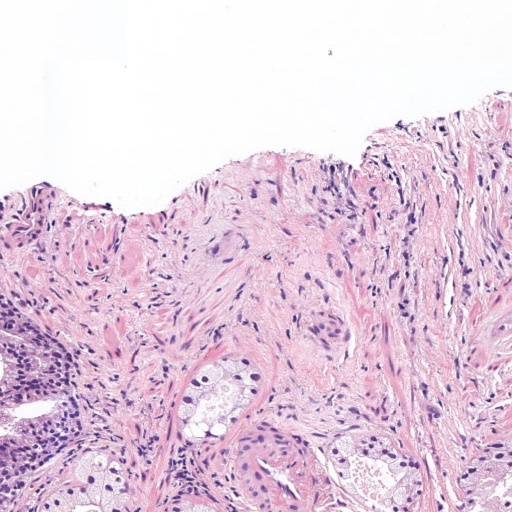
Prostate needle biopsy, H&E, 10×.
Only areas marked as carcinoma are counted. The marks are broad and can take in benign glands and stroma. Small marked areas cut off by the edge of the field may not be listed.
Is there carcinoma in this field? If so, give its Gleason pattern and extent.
Yes: adenocarcinoma of the prostate, Gleason pattern 3.
Pattern 3 in about 20% of the tissue.